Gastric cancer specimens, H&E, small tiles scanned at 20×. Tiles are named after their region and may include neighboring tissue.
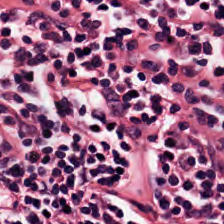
Lymphocyte aggregate.
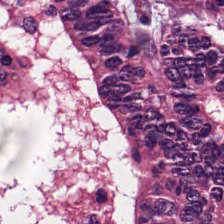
Tumor epithelium.
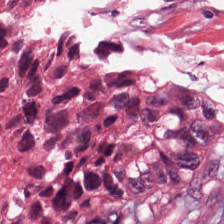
Tumor epithelium.
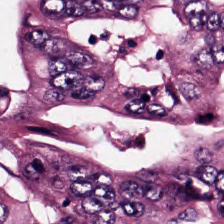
Tumor epithelium.
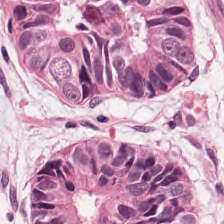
Tumor epithelium.
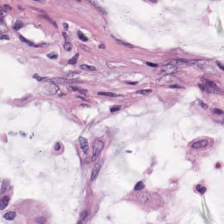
Mucus.
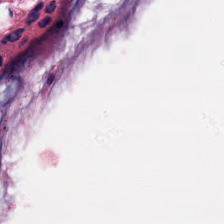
Mucus.
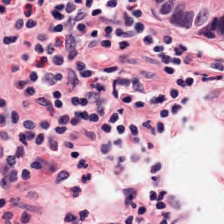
Lymphocyte aggregate.